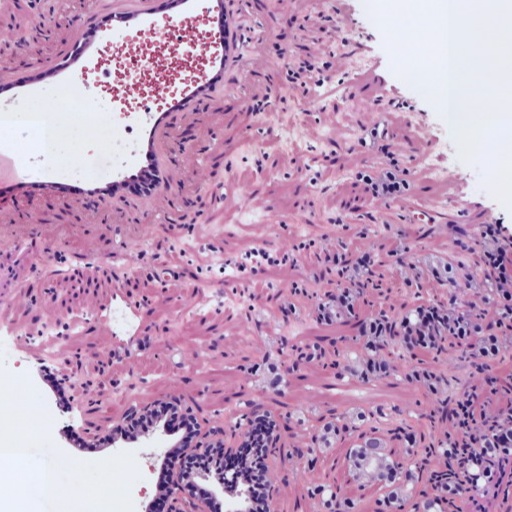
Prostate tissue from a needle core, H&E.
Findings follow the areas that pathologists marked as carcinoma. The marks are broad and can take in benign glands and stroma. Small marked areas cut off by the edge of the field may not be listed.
Adenocarcinoma of the prostate, Gleason pattern 5 in about 5% and pattern 4 in about 5% of the tissue.